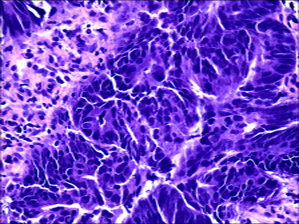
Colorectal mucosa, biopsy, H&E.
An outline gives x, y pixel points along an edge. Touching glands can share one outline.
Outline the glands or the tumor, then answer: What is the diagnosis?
Tumor:
0,0 0,30 3,33 8,31 12,37 24,33 29,35 40,29 44,11 34,6 30,0
278,0 168,0 107,62 118,90 102,74 74,106 88,139 33,149 11,207 40,223 221,223 224,198 272,191 267,170 298,173 298,101 274,103 295,65 289,30 267,17
Adenocarcinoma.